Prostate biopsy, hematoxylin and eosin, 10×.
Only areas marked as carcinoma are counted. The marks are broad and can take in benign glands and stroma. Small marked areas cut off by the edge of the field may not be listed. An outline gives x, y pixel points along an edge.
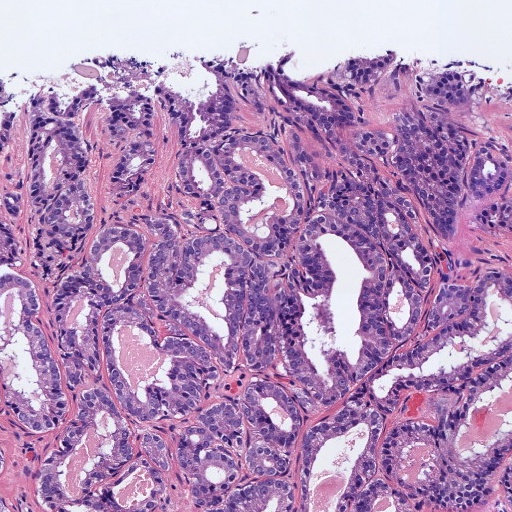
Adenocarcinoma of the prostate, Gleason pattern 3 in nearly all of the tissue.
Pattern 3:
(0, 75) (0, 511) (511, 511) (511, 136) (234, 52)